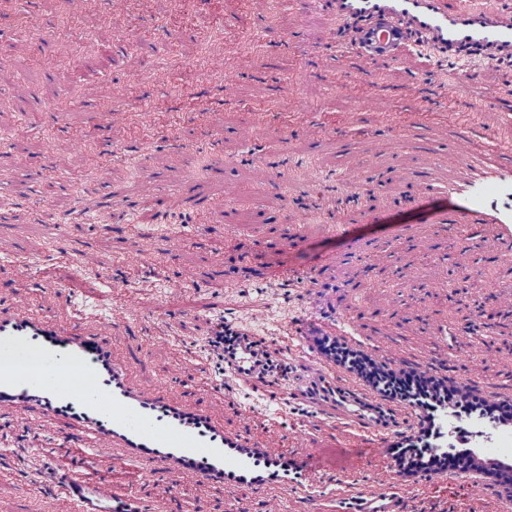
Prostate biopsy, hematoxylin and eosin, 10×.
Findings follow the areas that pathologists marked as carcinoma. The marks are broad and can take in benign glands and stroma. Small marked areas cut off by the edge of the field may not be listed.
No carcinoma. Benign prostate.